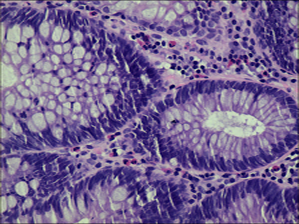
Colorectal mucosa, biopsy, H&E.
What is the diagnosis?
Low-grade dysplasia (intraepithelial neoplasia).